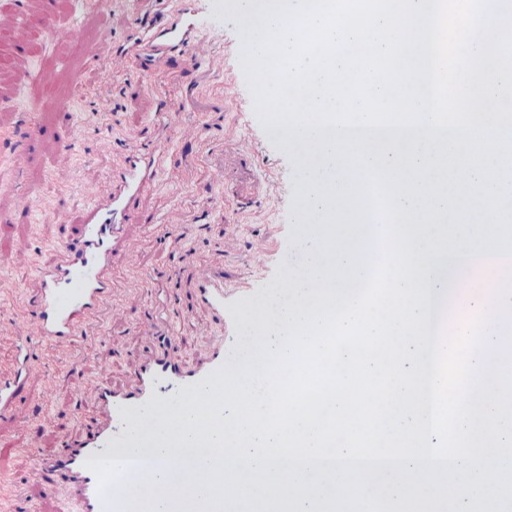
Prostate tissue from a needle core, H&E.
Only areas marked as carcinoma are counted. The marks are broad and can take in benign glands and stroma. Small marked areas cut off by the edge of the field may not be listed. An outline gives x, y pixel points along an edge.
Benign prostatic tissue; no carcinoma.